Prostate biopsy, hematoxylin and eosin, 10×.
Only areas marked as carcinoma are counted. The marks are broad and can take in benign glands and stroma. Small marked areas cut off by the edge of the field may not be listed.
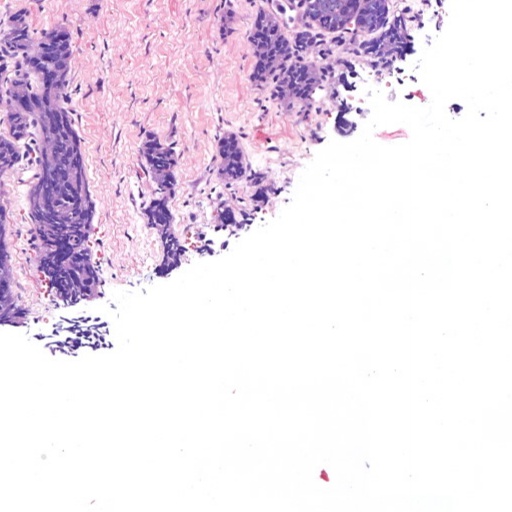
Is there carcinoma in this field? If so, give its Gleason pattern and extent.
Yes: adenocarcinoma of the prostate, Gleason pattern 5.
Pattern 5 in about 35% of the tissue.